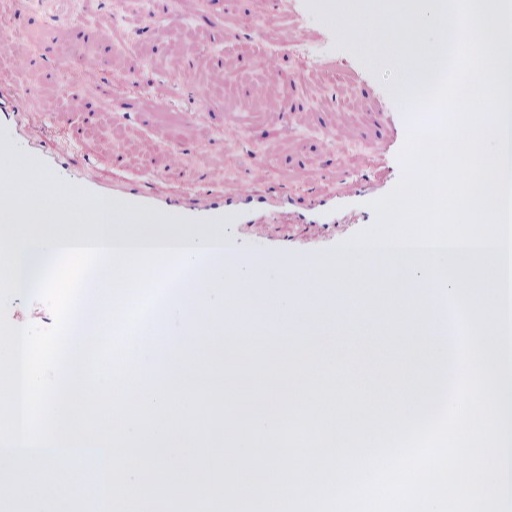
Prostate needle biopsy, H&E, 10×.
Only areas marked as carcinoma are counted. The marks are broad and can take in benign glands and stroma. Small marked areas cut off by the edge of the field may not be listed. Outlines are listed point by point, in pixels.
Benign prostatic tissue; no carcinoma.